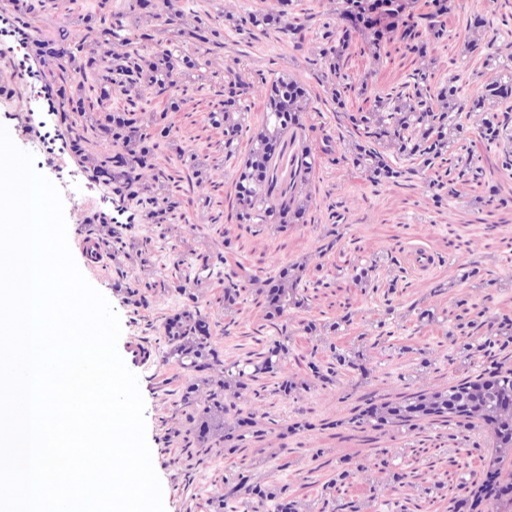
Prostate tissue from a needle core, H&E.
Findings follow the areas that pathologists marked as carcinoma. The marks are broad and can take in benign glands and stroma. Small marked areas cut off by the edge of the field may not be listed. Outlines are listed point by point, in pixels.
Diagnosis: adenocarcinoma of the prostate
Gleason pattern 5: nearly all of the tissue
Pattern 5:
0,0 0,121 42,147 123,310 174,510 511,511 511,0